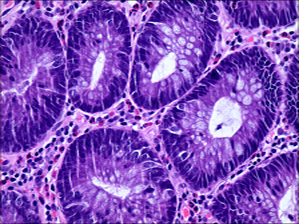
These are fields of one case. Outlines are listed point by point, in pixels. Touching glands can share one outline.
Colorectal biopsy, H&E, 400×.
Epithelium in the picture above:
37,15 23,15 0,38 3,151 27,150 42,140 64,101 63,51 52,25
0,191 0,223 40,223 34,201 29,202 20,193 8,192 5,194
70,145 57,178 66,223 171,223 175,197 167,171 136,131 92,130
104,0 94,0 71,19 69,97 76,107 89,112 100,111 124,96 130,52 127,20
214,0 159,1 135,49 131,92 139,106 158,108 195,83 219,28
256,47 223,59 159,126 170,162 192,189 224,178 256,149 271,125 280,82 270,58
298,151 253,168 219,194 212,211 217,223 298,223
223,0 235,21 245,27 260,23 269,27 284,25 298,16 298,0
298,51 296,53 293,61 290,64 290,70 288,72 288,78 286,82 287,98 285,101 285,105 287,109 286,115 288,119 289,128 298,135
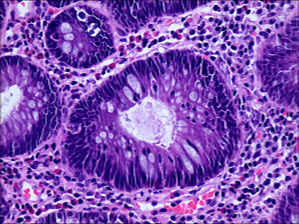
Epithelium in the picture above:
0,57 0,156 29,153 58,126 60,105 56,88 40,68 19,56
35,223 133,223 133,222 128,220 125,216 118,211 98,210 89,213 81,213 80,212 65,212 62,209 60,209 49,214 44,219 39,219
78,6 62,12 49,23 46,44 50,54 74,67 88,67 114,49 107,18 86,6
223,75 190,50 128,65 76,105 62,159 128,191 202,184 239,139
100,0 103,7 109,13 112,14 115,18 119,17 126,25 129,25 134,31 136,31 141,25 152,21 158,17 177,15 186,10 192,9 199,5 205,4 211,1 211,0
298,20 287,24 281,34 269,37 257,61 262,71 261,90 291,107 298,105
298,179 282,193 280,206 275,213 275,223 298,223
Impression: low-grade intraepithelial neoplasia.